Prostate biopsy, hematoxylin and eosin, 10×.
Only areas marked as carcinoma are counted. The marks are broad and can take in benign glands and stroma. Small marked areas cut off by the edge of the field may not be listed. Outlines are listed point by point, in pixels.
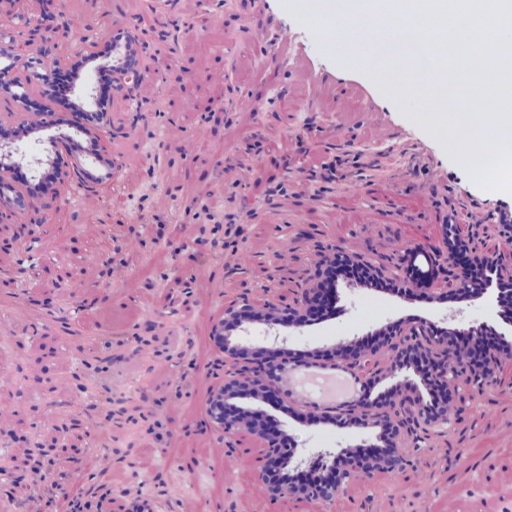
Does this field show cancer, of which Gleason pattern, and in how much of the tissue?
Benign prostatic tissue; no carcinoma.